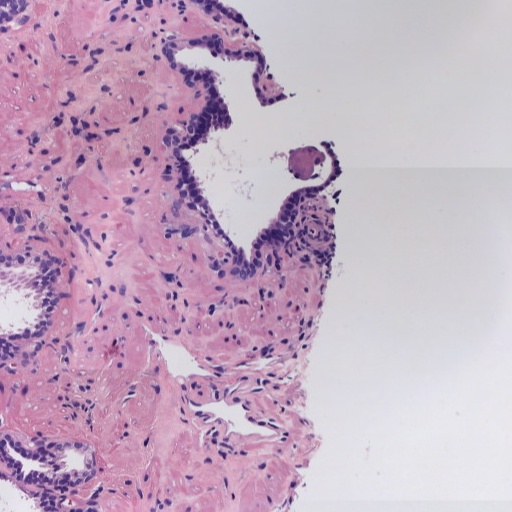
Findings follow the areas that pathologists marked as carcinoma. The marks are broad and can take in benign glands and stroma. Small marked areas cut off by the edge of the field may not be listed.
Prostate biopsy, hematoxylin and eosin, 10×.
No carcinoma. Benign prostate.